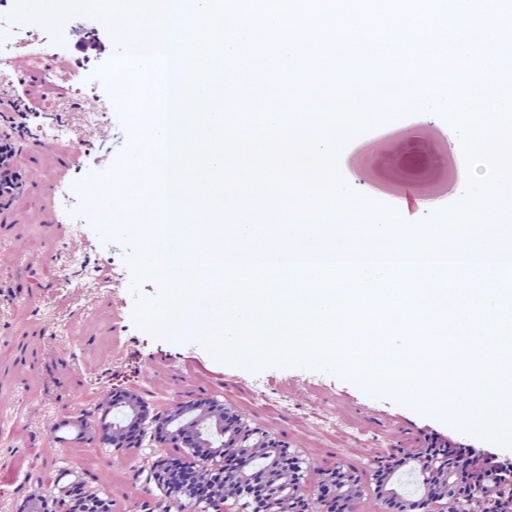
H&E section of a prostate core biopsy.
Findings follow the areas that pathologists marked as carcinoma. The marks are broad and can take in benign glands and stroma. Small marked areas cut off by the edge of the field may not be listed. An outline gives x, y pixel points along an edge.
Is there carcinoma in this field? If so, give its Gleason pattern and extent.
Yes: adenocarcinoma, Gleason pattern 4.
Pattern 4 in about 20% of the tissue.
Cribriform pattern: absent.
Pattern 4:
125,478 146,511 353,511 363,493 350,457 221,392 172,404